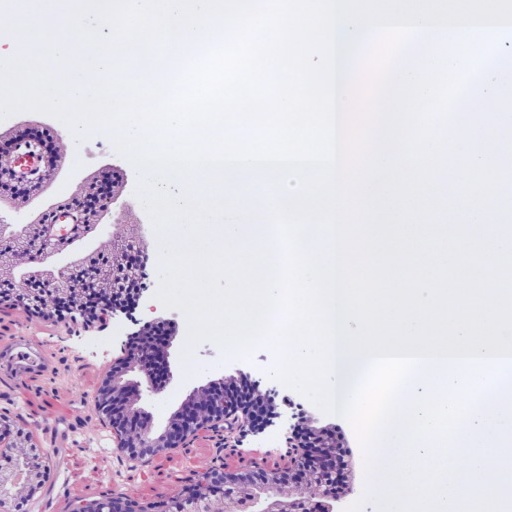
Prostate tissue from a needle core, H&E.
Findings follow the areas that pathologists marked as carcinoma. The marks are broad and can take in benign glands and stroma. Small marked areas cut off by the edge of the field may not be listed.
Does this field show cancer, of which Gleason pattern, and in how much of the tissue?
Yes: adenocarcinoma, Gleason pattern 3.
Pattern 3 in about 10% of the tissue.